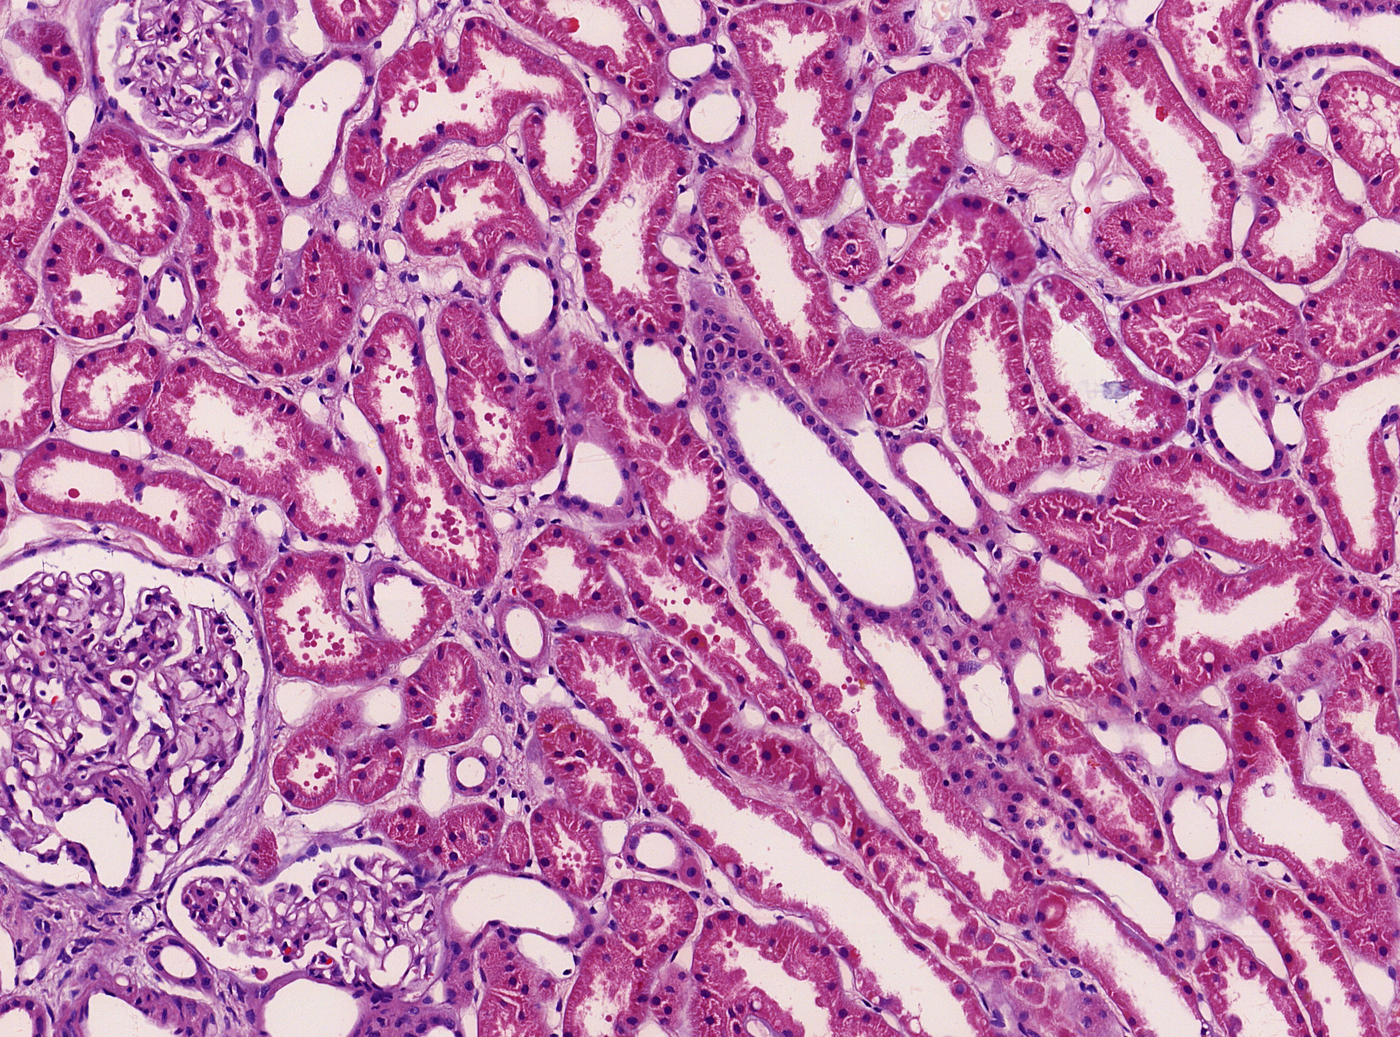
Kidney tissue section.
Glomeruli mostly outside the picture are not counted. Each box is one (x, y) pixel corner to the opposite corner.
3 glomeruli, none sclerotic.
Non-sclerosed:
- (0, 544) to (279, 904) (cut by the edge)
- (90, 0) to (276, 152) (cut by the edge)
- (169, 830) to (444, 1001)